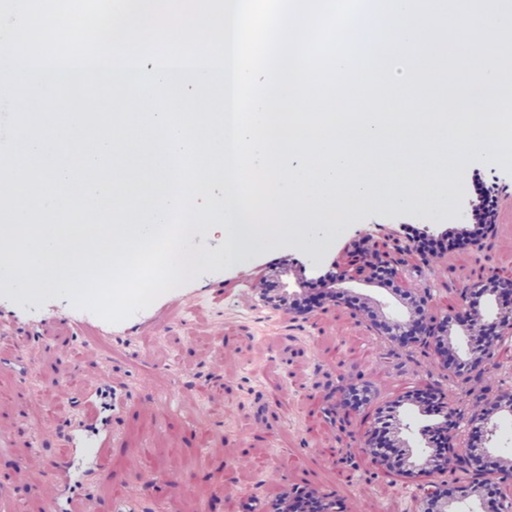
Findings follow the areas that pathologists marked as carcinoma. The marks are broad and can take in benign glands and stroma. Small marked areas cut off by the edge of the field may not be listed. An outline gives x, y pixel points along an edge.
H&E section of a prostate core biopsy.
No carcinoma. Benign prostate.